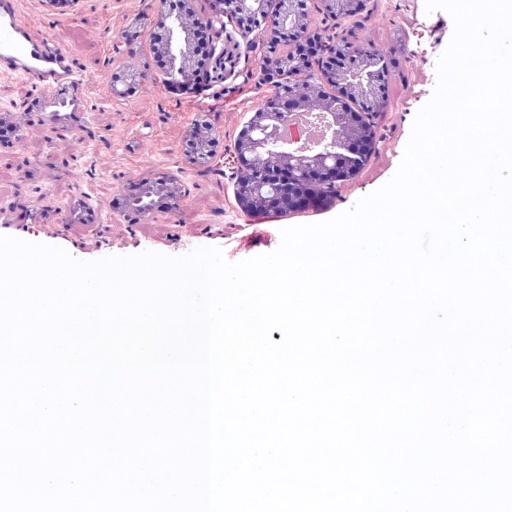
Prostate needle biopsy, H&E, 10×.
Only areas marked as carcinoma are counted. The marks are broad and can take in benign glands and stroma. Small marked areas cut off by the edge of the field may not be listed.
Diagnosis: adenocarcinoma
Gleason pattern 3: nearly all of the tissue